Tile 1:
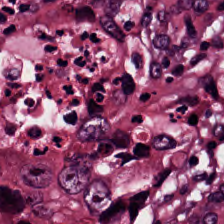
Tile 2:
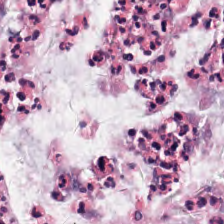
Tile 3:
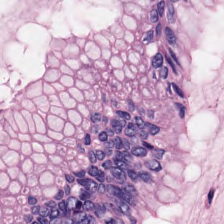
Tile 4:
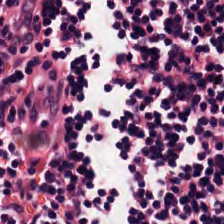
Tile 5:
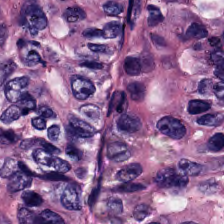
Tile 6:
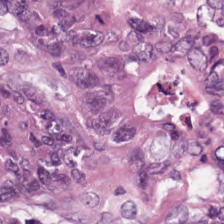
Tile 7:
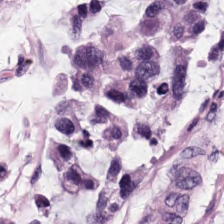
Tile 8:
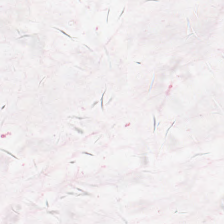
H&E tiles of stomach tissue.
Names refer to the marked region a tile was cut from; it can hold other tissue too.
Tile 1: tumor epithelium.
Tile 2: debris.
Tile 3: normal gastric mucosa.
Tile 4: lymphocyte aggregate.
Tile 5: tumor epithelium.
Tile 6: tumor epithelium.
Tile 7: tumor epithelium.
Tile 8: mucin.